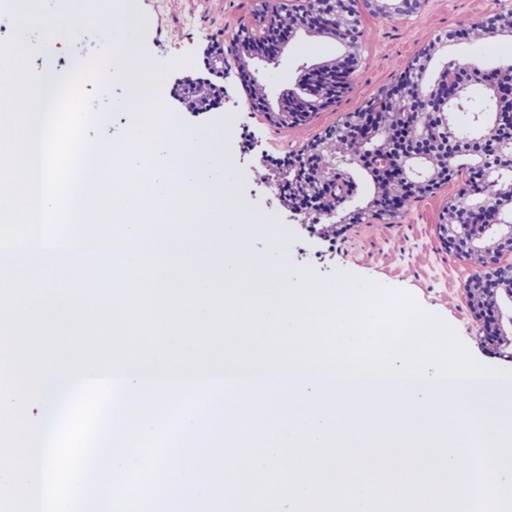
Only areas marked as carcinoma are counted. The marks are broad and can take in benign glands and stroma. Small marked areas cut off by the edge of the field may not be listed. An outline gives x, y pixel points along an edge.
Prostate needle biopsy, H&E, 10×.
Diagnosis: adenocarcinoma
Gleason pattern 4: about 45% of the tissue
Gleason pattern 3: about 25% of the tissue
Cribriform glands are present.
Pattern 4:
(511, 9) (433, 33) (354, 112) (288, 153) (259, 156) (280, 207) (318, 240) (336, 243) (375, 220) (399, 222) (467, 172) (438, 215) (438, 243) (466, 268) (504, 263) (511, 252) (511, 61) (479, 64) (452, 56) (451, 49) (511, 39)
Pattern 3:
(260, 127) (275, 137) (340, 105) (348, 93) (349, 70) (365, 45) (368, 20) (417, 14) (432, 0) (258, 0) (272, 2) (246, 14) (258, 31) (229, 45) (234, 72)
(469, 275) (464, 280) (464, 290) (476, 319) (482, 325) (478, 334) (482, 351) (492, 359) (511, 362) (511, 312) (506, 311) (506, 305) (511, 304) (511, 263)